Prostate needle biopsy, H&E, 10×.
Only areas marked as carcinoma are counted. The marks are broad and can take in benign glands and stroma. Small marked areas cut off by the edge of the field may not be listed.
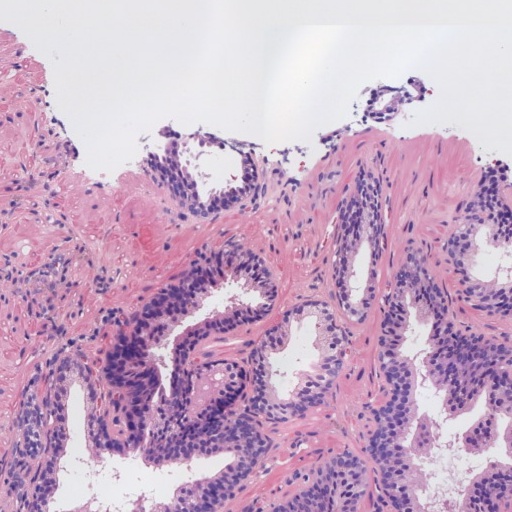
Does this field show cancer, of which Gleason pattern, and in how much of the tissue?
No carcinoma. Benign prostate.